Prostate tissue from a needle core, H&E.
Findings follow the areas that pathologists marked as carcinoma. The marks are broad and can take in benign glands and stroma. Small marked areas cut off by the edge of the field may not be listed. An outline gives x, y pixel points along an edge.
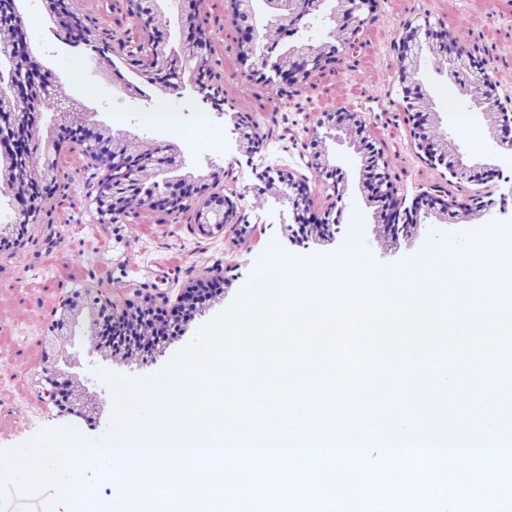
Benign prostatic tissue; no carcinoma.